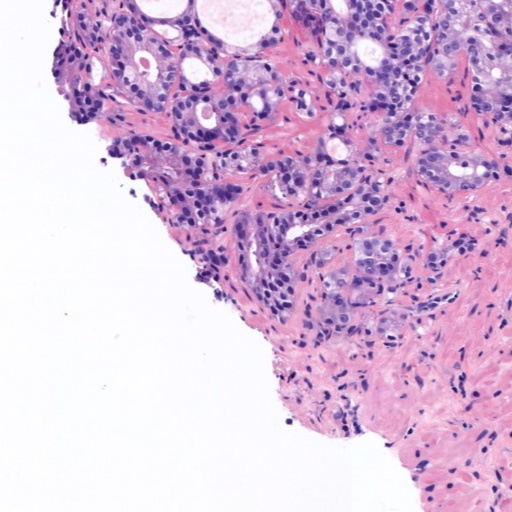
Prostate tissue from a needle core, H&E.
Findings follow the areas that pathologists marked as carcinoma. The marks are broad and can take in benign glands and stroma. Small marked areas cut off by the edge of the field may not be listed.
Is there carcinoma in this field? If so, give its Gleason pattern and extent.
Yes: prostatic adenocarcinoma, Gleason pattern 4.
Pattern 4 in about 75% of the tissue.